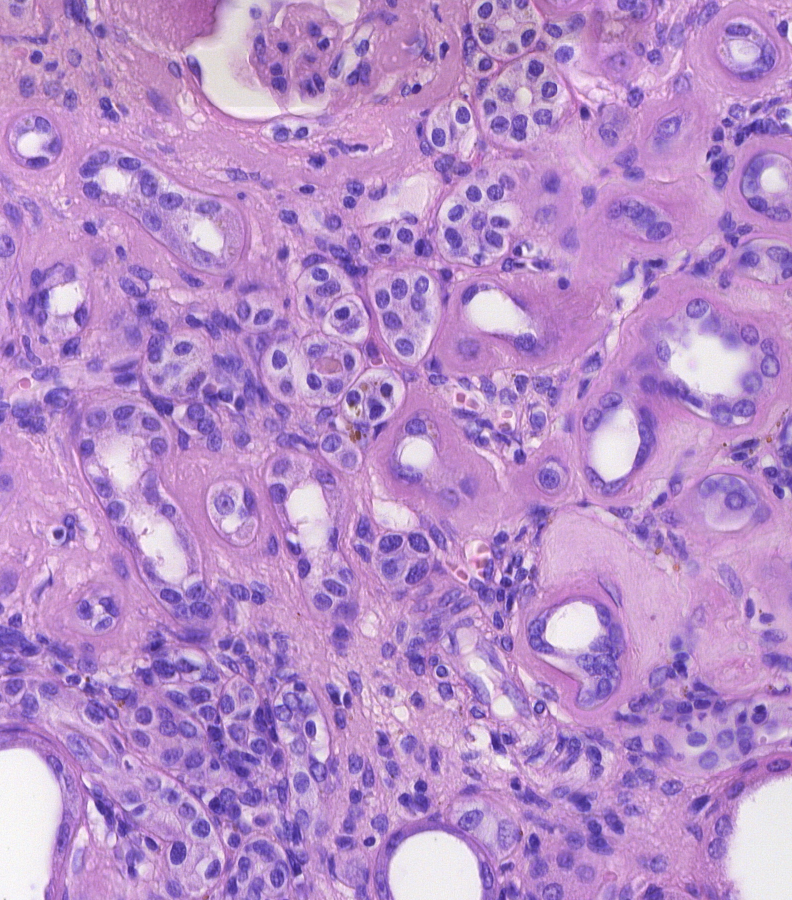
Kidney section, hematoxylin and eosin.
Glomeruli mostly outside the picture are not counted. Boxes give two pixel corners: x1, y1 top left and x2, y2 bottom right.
This field holds no glomerulus.